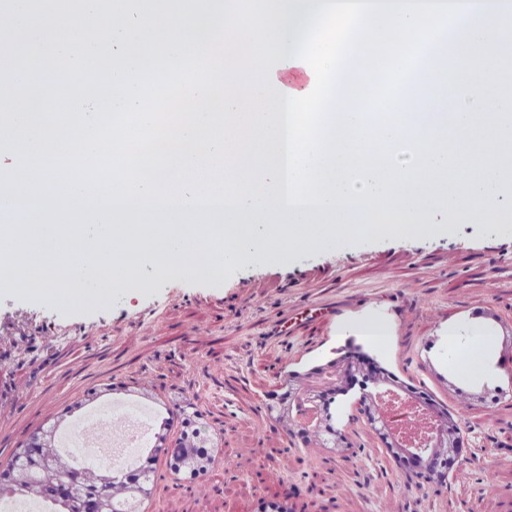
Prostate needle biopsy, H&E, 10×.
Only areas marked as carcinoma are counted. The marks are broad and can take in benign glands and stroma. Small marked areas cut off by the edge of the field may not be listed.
Adenocarcinoma, Gleason pattern 3 in about 15% and pattern 4 in about 15% of the tissue.